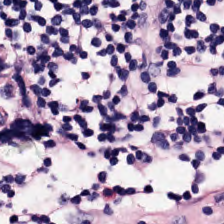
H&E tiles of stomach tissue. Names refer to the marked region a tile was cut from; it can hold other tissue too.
Tissue type: lymphocyte aggregate.
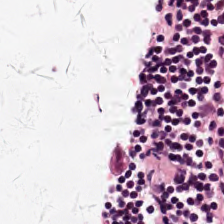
Tissue type: lymphocyte aggregate.
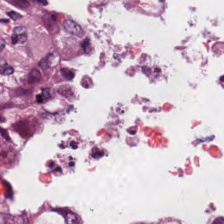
Tissue type: debris.
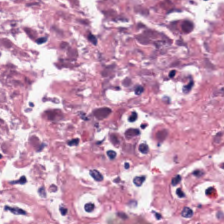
Tissue type: debris.
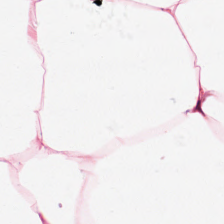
Tissue type: adipose tissue.
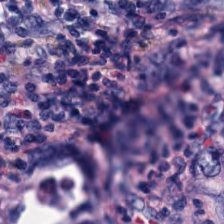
Tissue type: lymphocyte aggregate.